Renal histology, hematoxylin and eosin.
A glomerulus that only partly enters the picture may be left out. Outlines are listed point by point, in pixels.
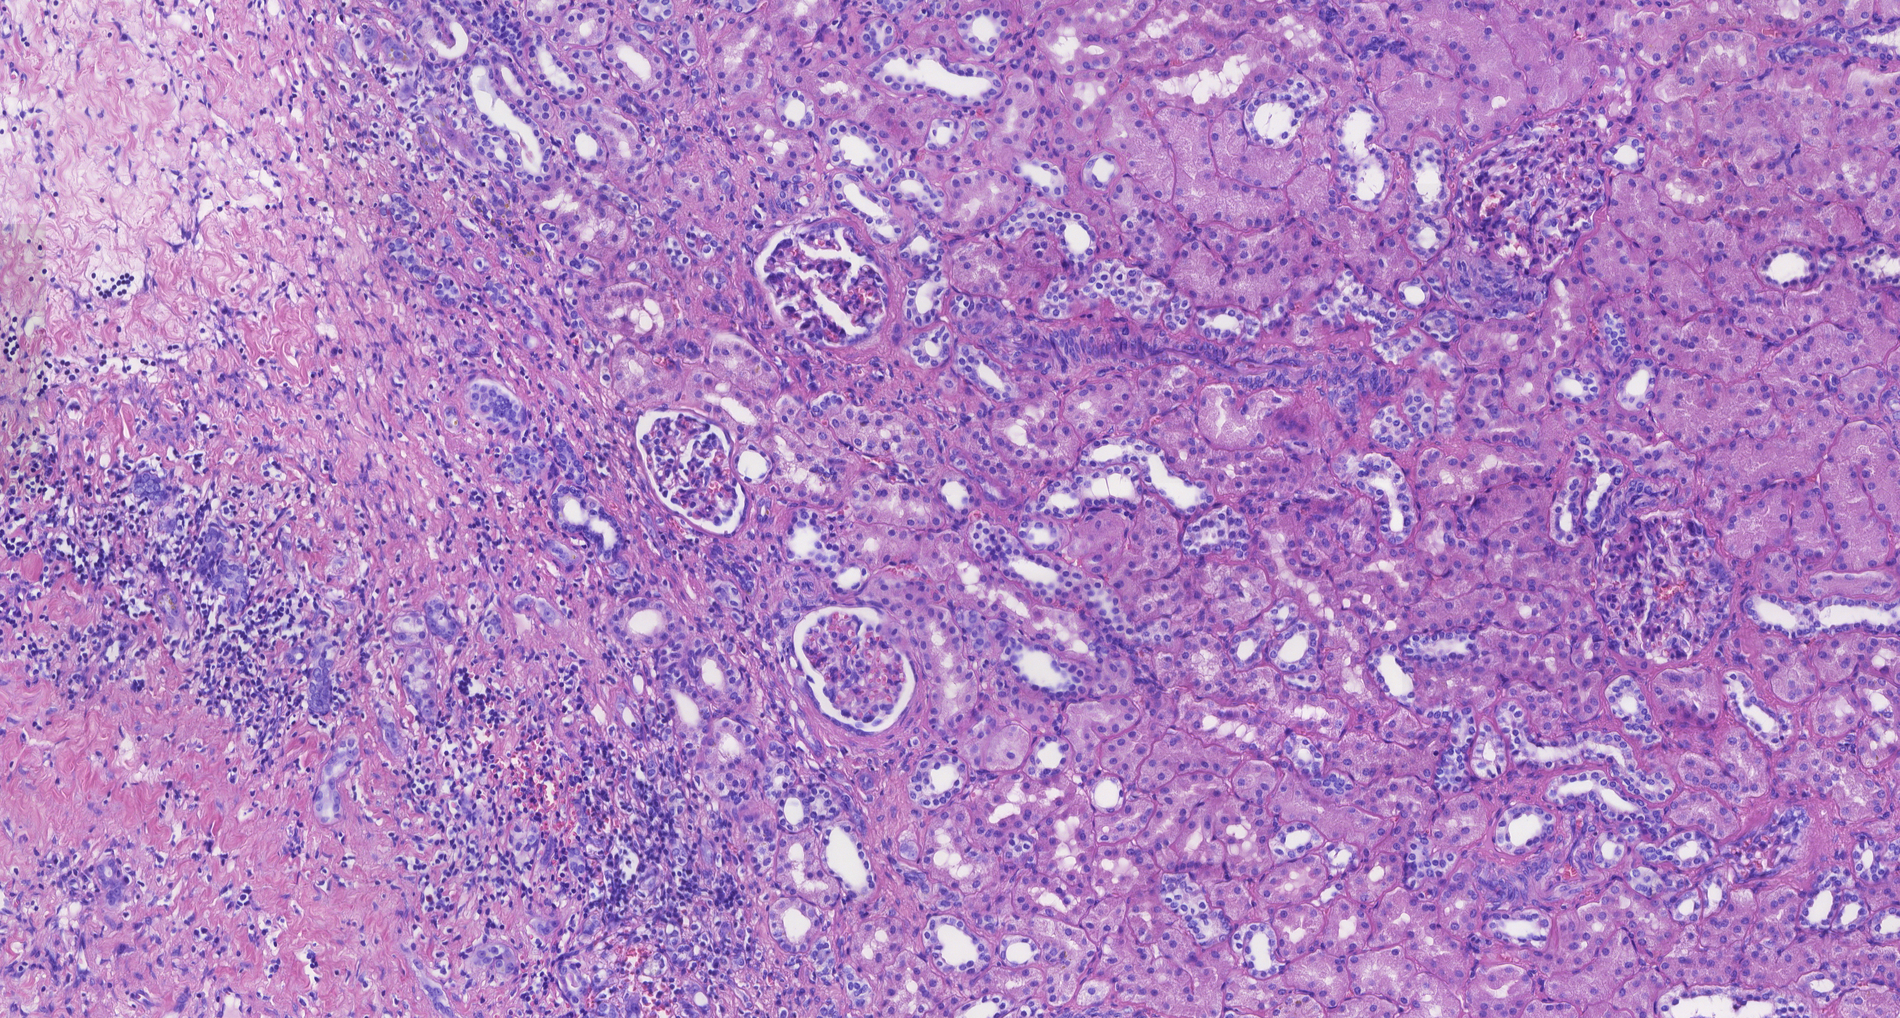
Normal glomerulus: 647,405 635,440 649,497 702,538 735,538 753,510 736,449 721,419 694,403
Normal glomerulus: 764,236 750,268 755,300 790,341 833,360 861,355 887,336 895,307 891,273 876,247 850,222 802,221
Normal glomerulus: 810,609 796,655 812,700 843,734 889,739 922,707 921,660 893,622 853,599
Normal glomerulus: 1603,116 1583,106 1543,111 1513,128 1491,132 1452,164 1454,190 1445,237 1428,253 1417,278 1446,317 1490,331 1518,330 1541,319 1558,273 1592,236 1608,209 1613,192 1613,140
Normal glomerulus: 1685,506 1625,526 1597,553 1589,573 1588,599 1604,639 1619,656 1639,666 1662,670 1699,656 1719,636 1738,599 1739,575 1718,535
5 glomeruli, none sclerosed.